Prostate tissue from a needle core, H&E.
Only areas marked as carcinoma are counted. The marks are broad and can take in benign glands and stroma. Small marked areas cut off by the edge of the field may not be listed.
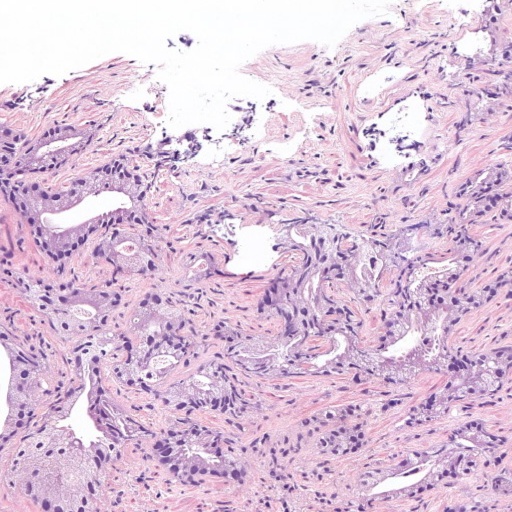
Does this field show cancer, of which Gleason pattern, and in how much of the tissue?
Yes: adenocarcinoma of the prostate, Gleason pattern 4.
Pattern 4 in about 85% of the tissue.
No cribriform glands.